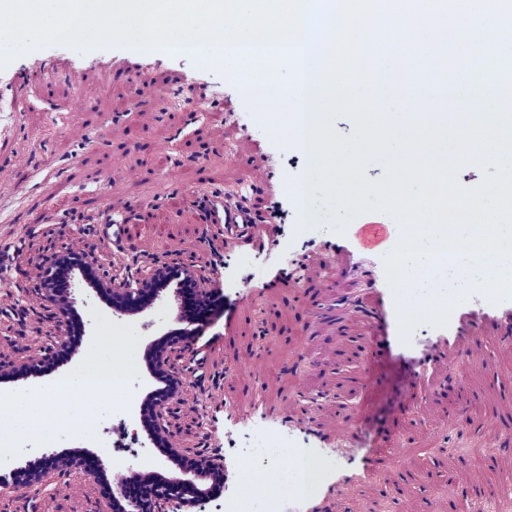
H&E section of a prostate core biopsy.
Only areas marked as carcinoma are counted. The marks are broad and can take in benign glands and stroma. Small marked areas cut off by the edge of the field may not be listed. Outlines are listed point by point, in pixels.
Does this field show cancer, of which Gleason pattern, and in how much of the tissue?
No carcinoma. Benign prostate.